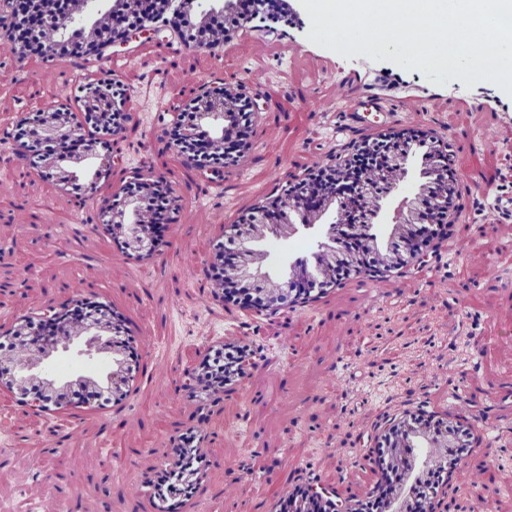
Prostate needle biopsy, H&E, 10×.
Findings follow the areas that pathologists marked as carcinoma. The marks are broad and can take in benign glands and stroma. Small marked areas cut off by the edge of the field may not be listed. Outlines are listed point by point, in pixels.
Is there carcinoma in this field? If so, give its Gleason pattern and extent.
Benign prostatic tissue; no carcinoma.